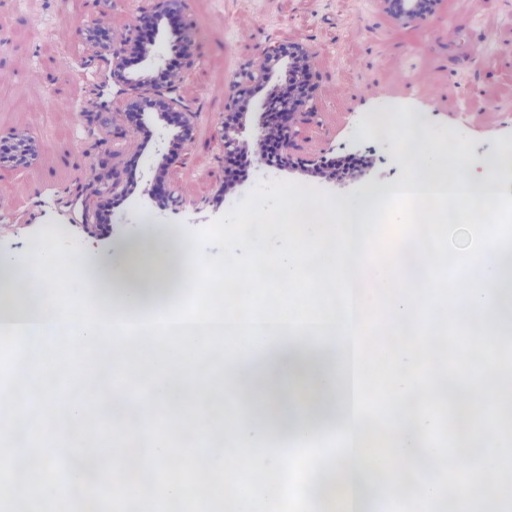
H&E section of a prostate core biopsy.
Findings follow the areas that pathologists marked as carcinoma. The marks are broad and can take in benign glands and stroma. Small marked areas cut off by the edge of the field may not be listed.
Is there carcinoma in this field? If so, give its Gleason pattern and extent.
Benign prostatic tissue; no carcinoma.